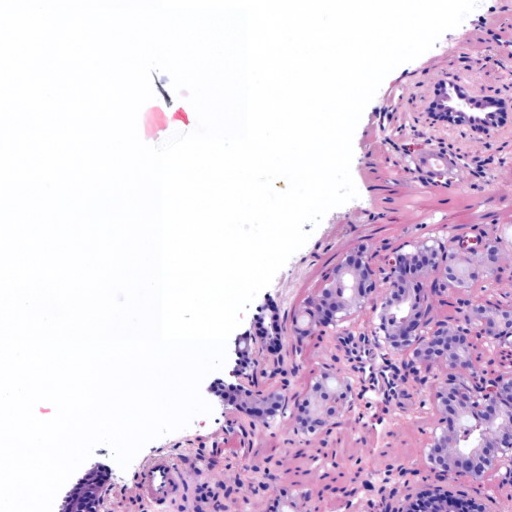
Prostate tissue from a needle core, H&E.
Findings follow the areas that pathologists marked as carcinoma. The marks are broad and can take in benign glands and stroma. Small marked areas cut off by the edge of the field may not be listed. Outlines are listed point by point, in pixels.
Adenocarcinoma, Gleason pattern 4 in about 35% of the tissue.
Cribriform pattern: absent.
Pattern 4:
508,247 492,240 472,252 442,236 416,252 391,253 376,284 367,260 372,245 353,245 325,284 293,308 274,386 216,377 211,396 234,421 274,428 290,419 309,439 325,437 350,402 362,404 340,365 338,336 369,323 387,353 407,349 414,366 448,366 435,389 424,470 437,480 486,480 511,452 511,309 485,289 487,276 501,278 511,268